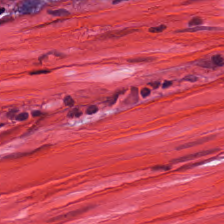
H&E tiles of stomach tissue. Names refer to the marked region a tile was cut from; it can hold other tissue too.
Tissue class: smooth muscle.
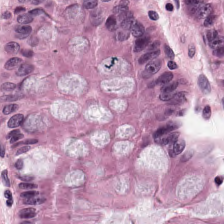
Tissue class: normal gastric mucosa.
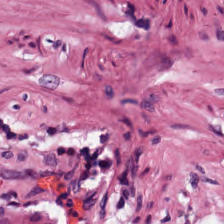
Tissue class: stroma.
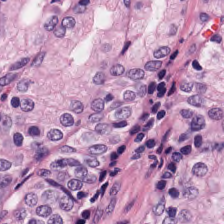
Tissue class: tumor epithelium.
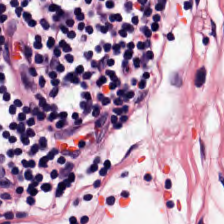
Tissue class: lymphocyte aggregate.
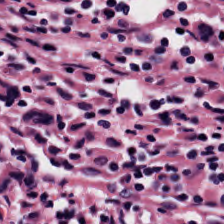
Tissue class: lymphocyte aggregate.